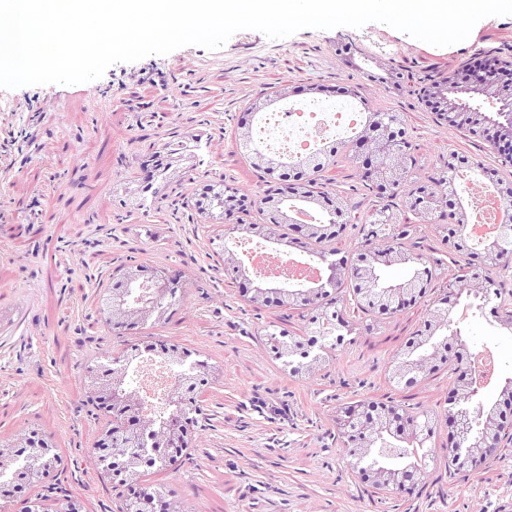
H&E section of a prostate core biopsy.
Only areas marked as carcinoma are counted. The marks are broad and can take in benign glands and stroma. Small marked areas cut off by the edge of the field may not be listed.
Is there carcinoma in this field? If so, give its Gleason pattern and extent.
Yes: adenocarcinoma, Gleason pattern 3.
Pattern 3 in about 75% of the tissue.